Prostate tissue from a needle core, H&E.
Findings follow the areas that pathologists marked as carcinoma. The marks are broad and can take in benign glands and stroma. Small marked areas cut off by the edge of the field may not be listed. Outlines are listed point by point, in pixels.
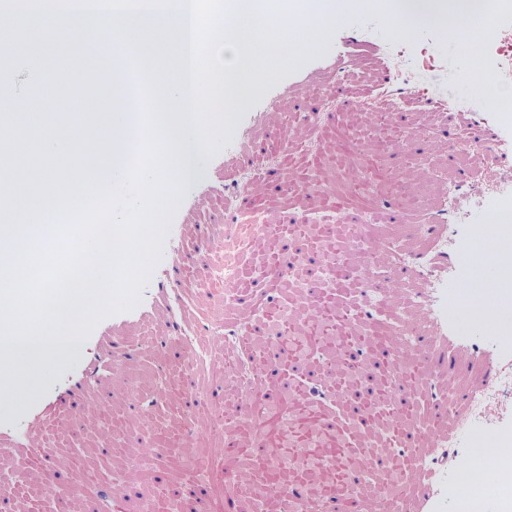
No carcinoma. Benign prostate.